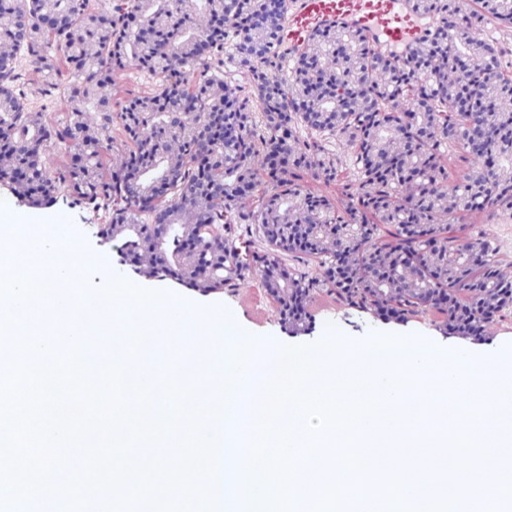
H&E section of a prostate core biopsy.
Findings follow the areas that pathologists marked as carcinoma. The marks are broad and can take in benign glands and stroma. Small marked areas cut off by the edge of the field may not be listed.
Diagnosis: adenocarcinoma
Gleason pattern 4: nearly all of the tissue
No cribriform glands.